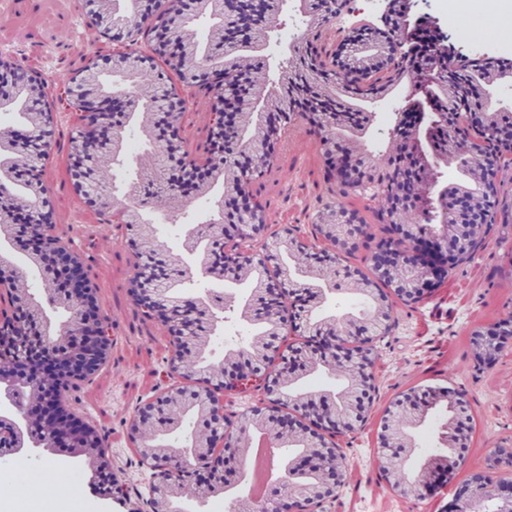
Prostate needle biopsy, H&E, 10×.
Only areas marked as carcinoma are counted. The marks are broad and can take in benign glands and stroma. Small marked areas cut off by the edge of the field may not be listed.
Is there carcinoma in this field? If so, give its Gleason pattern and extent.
Yes: adenocarcinoma, Gleason pattern 3.
Pattern 3 in about 5% of the tissue.